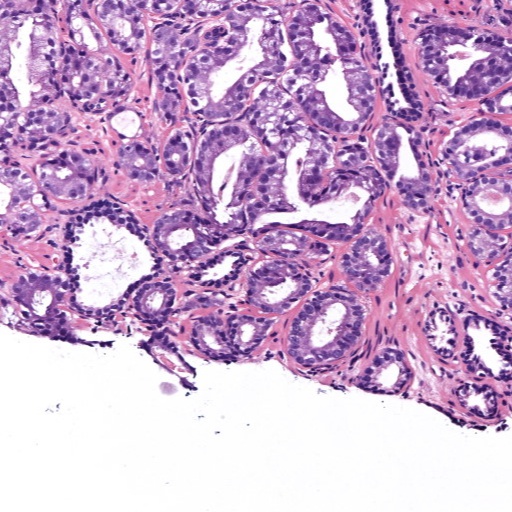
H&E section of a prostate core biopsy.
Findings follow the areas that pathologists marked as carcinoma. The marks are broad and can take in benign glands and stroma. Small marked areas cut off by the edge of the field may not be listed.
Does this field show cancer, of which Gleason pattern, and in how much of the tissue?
Yes: adenocarcinoma of the prostate, Gleason pattern 3.
Pattern 3 in about 70% of the tissue.